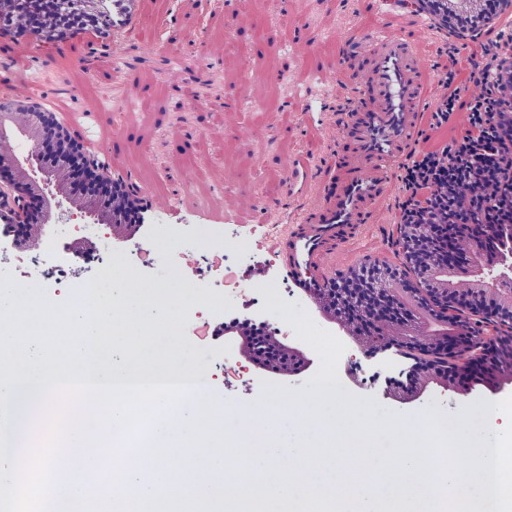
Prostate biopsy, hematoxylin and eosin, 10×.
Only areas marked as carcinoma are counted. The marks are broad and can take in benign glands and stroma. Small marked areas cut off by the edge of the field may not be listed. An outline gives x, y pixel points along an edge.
Benign prostatic tissue; no carcinoma.